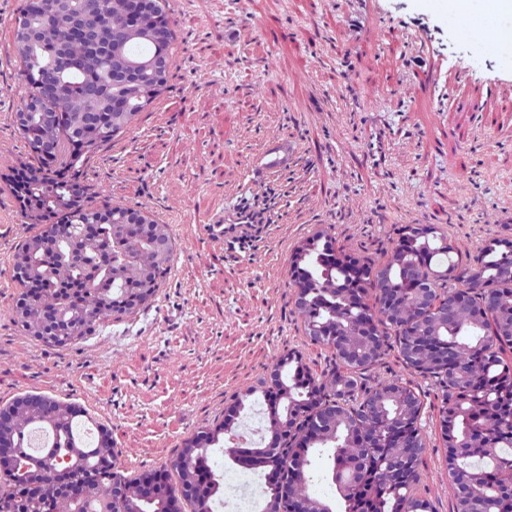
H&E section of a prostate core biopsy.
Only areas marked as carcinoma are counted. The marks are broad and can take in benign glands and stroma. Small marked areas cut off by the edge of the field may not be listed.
Adenocarcinoma, Gleason pattern 4 in about 50% and pattern 3 in under 5% of the tissue.
Cribriform glands are present.